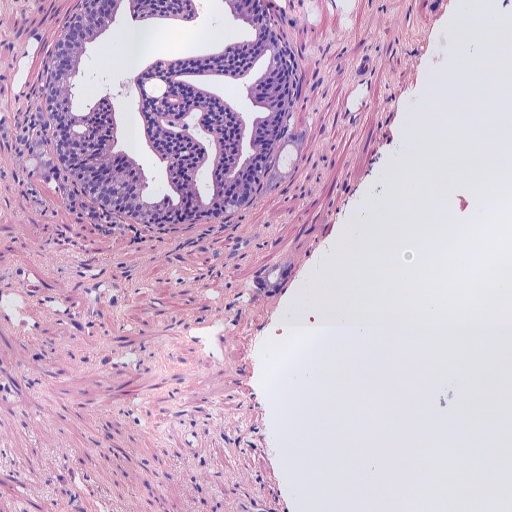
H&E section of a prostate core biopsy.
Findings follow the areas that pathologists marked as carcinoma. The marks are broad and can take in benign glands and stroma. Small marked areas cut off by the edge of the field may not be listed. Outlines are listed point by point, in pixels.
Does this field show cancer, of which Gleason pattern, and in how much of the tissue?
Yes: prostatic adenocarcinoma, Gleason patterns 4 and 3.
Pattern 4 in under 5% and pattern 3 in under 5% of the tissue.
Pattern 4:
(1, 116) (0, 184) (3, 183) (8, 188) (15, 188) (24, 198) (26, 204) (43, 218) (57, 220) (60, 217) (60, 212) (47, 201) (44, 193) (33, 185) (31, 180) (33, 177) (36, 178) (58, 201) (64, 203) (67, 213) (73, 213) (78, 219) (99, 227) (107, 234) (114, 234) (125, 229) (126, 231) (116, 219) (105, 217) (99, 212) (94, 204) (80, 204) (74, 186) (63, 179) (60, 168) (54, 163) (50, 153) (52, 136) (49, 132) (51, 130) (49, 122) (46, 121) (44, 106) (33, 105) (31, 108) (27, 108) (19, 118)
Pattern 3:
(293, 263) (288, 260) (270, 261) (258, 267) (253, 272) (250, 280) (256, 298) (269, 303) (274, 297) (279, 296) (293, 277) (293, 272) (295, 271)